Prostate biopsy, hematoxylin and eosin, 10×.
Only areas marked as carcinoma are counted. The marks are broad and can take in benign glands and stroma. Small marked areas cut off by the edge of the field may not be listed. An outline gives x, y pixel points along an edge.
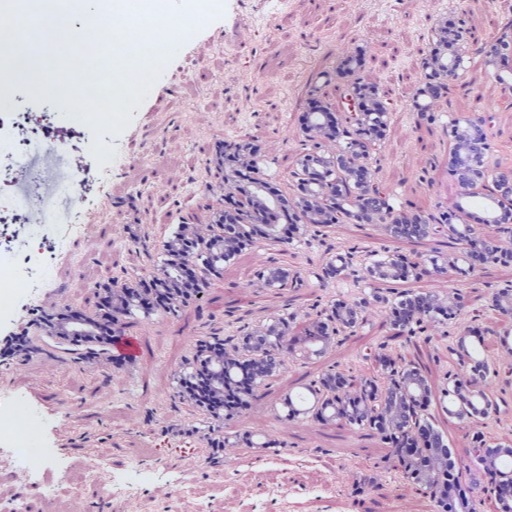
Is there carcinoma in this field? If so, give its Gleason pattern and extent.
Yes: adenocarcinoma of the prostate, Gleason pattern 4.
Pattern 4 in about 50% of the tissue.
Pattern 4:
18,329 127,348 194,413 243,413 234,438 253,454 329,440 413,511 511,511 511,234 465,229 401,189 392,74 365,42 323,60 276,149 243,122 211,138 192,197 130,278